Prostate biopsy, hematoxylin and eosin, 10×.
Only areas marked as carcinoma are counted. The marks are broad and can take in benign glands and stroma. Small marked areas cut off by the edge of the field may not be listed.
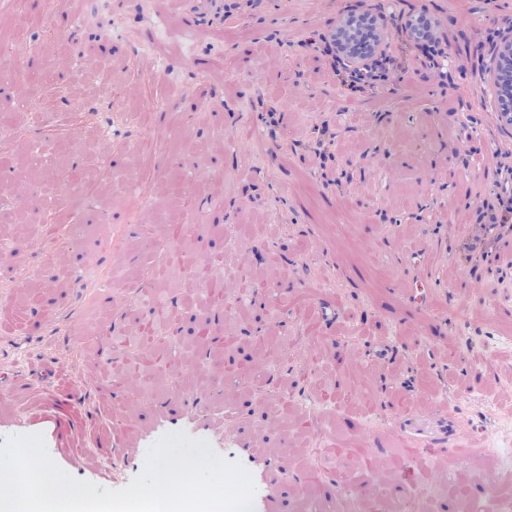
Benign prostatic tissue; no carcinoma.